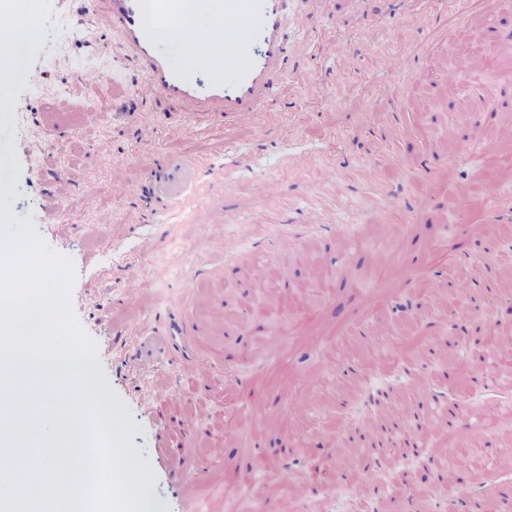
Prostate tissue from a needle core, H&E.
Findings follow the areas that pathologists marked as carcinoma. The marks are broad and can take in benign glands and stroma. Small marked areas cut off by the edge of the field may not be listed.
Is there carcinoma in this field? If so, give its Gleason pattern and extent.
No carcinoma. Benign prostate.